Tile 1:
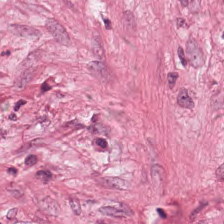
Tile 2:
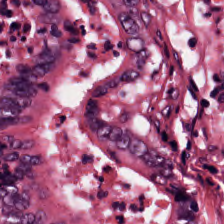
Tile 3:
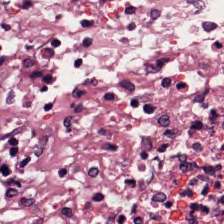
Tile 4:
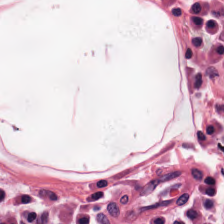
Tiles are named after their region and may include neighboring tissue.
Stomach tissue of gastric cancer patients, hematoxylin and eosin.
Tile 1: stroma.
Tile 2: tumor epithelium.
Tile 3: stroma.
Tile 4: adipose tissue.